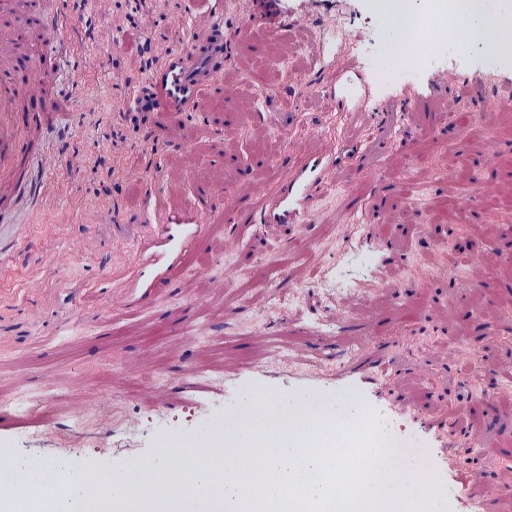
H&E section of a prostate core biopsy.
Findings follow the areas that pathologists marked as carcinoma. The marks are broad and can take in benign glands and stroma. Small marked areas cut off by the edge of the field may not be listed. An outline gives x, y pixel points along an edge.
No carcinoma. Benign prostate.